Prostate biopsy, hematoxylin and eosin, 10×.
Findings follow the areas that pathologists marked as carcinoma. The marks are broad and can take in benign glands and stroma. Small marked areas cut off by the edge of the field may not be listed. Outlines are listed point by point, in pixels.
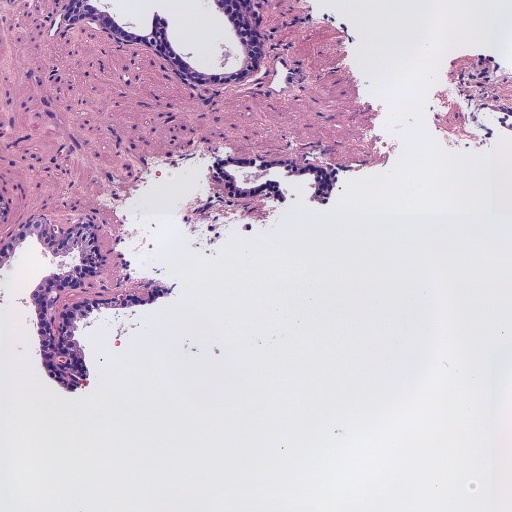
Benign prostatic tissue; no carcinoma.